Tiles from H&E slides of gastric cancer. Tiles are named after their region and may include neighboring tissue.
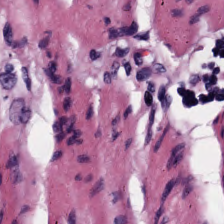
Tissue type: muscle.
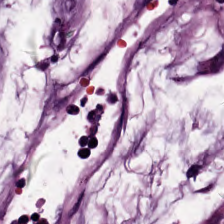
Tissue type: mucus.
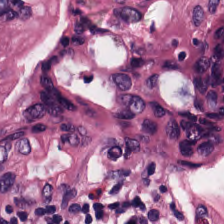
Tissue type: tumor epithelium.
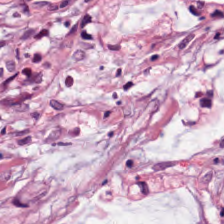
Tissue type: stroma.